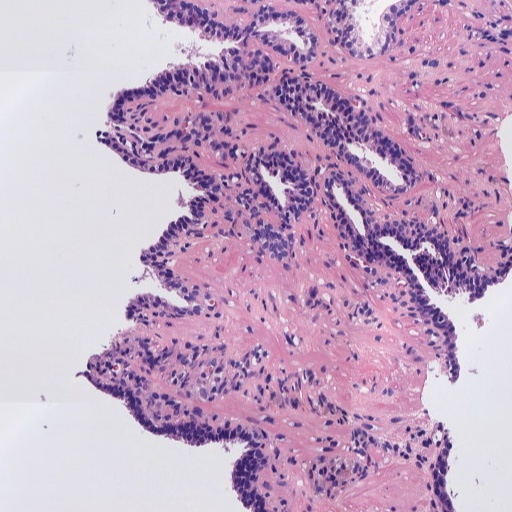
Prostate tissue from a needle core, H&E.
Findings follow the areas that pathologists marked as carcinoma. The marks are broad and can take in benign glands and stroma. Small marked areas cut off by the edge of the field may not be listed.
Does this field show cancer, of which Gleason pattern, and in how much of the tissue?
Benign prostatic tissue; no carcinoma.